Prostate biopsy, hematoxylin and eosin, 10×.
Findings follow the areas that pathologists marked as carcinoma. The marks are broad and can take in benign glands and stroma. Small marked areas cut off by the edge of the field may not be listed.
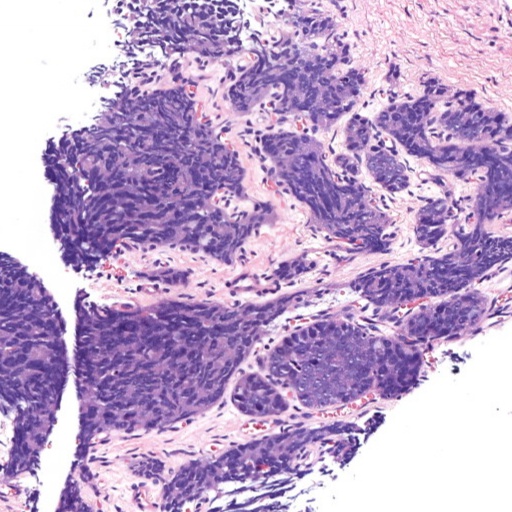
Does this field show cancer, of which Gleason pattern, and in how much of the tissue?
Yes: prostatic adenocarcinoma, Gleason pattern 5.
Pattern 5 in about 65% of the tissue.